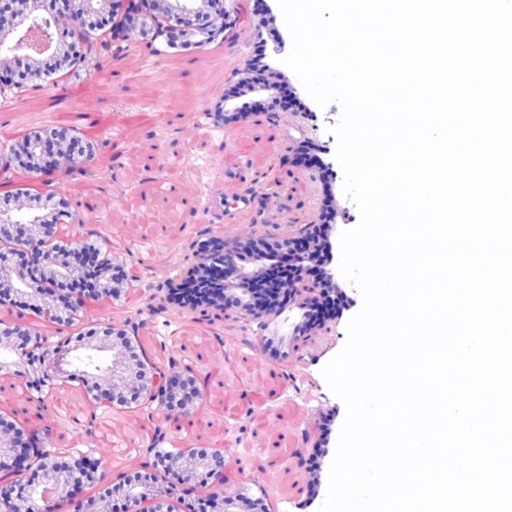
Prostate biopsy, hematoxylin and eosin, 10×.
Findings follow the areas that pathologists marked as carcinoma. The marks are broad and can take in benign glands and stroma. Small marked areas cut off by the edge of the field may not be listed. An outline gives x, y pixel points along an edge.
Adenocarcinoma, Gleason pattern 3 in about 50% of the tissue.
Pattern 3:
0,135 0,511 297,511 230,443 228,391 182,328 123,309 142,269 75,213 75,186 118,164 107,133
0,117 15,108 38,109 71,92 83,93 114,60 175,71 219,69 252,35 257,4 0,0